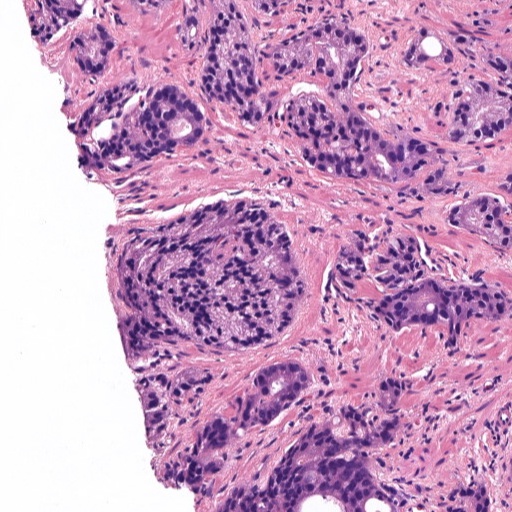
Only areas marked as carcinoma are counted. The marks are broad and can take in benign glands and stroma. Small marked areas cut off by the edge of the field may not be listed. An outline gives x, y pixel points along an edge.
H&E section of a prostate core biopsy.
Adenocarcinoma, Gleason pattern 4 in nearly all of the tissue.
Cribriform glands are present.
Pattern 4:
(36, 0) (112, 199) (147, 448) (190, 511) (511, 511) (511, 0)